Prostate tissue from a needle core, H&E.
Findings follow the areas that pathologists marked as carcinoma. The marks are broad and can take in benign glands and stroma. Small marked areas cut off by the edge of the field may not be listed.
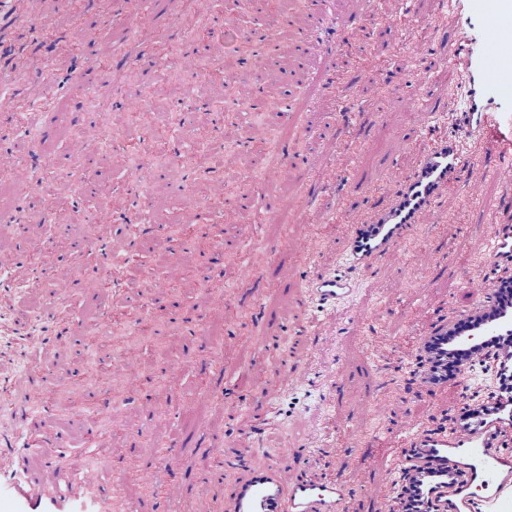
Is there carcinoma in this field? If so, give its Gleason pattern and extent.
No carcinoma. Benign prostate.